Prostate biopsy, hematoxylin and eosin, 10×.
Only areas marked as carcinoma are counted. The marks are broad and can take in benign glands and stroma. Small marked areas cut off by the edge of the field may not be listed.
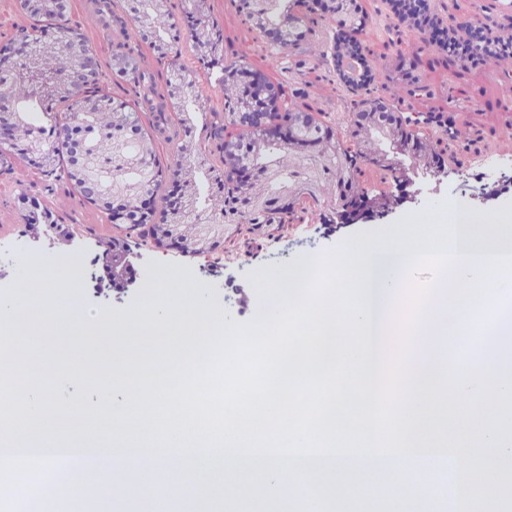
Prostatic adenocarcinoma, Gleason pattern 4 in about 60% and pattern 3 in about 15% of the tissue.
Cribriform pattern: absent.